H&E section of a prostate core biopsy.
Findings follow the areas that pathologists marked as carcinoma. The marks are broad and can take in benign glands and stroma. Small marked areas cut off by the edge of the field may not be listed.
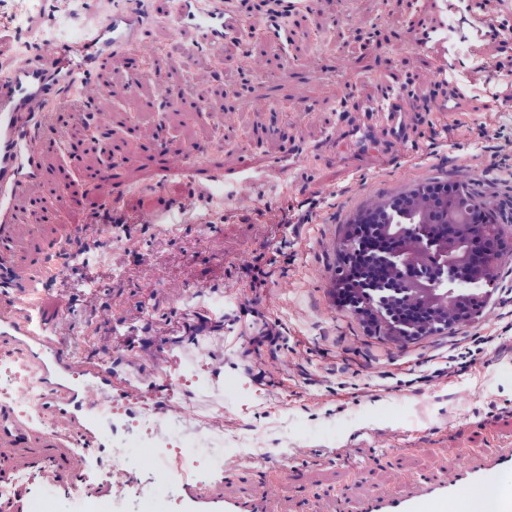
Diagnosis: adenocarcinoma of the prostate
Gleason pattern 4: about 10% of the tissue